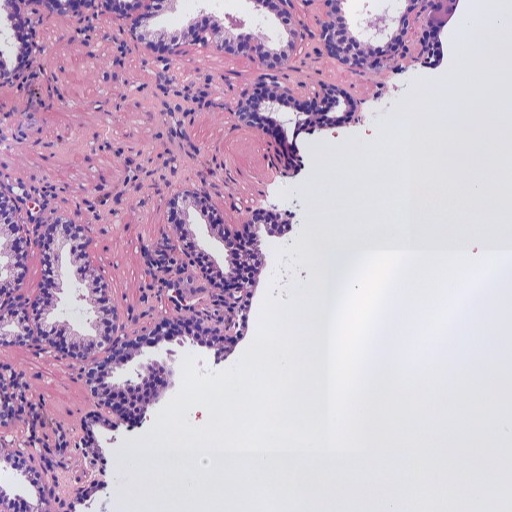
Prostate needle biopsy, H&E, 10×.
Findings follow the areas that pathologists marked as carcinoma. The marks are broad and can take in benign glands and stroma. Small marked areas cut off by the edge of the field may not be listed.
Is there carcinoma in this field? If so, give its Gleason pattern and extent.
No carcinoma. Benign prostate.